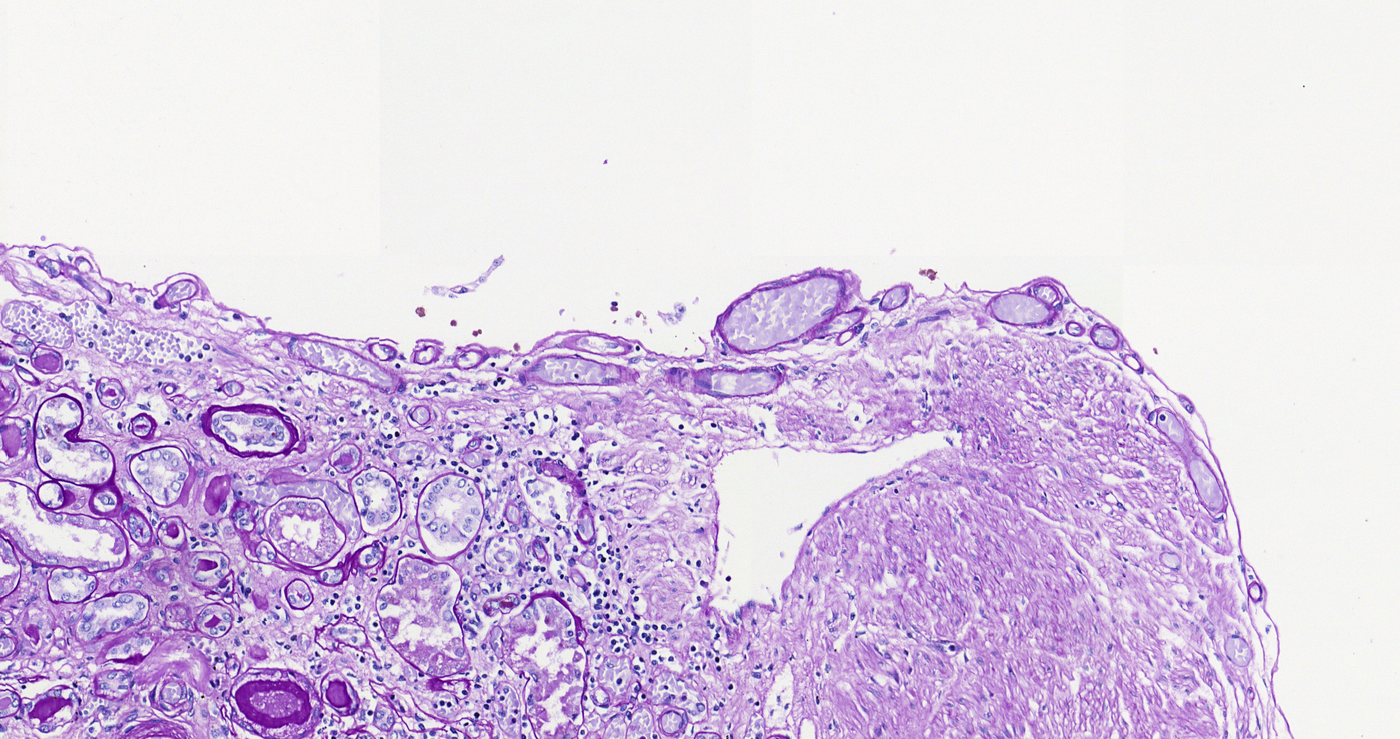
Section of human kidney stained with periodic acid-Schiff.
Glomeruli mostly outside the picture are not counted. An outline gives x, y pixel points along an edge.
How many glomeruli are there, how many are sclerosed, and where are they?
This field holds no glomerulus.